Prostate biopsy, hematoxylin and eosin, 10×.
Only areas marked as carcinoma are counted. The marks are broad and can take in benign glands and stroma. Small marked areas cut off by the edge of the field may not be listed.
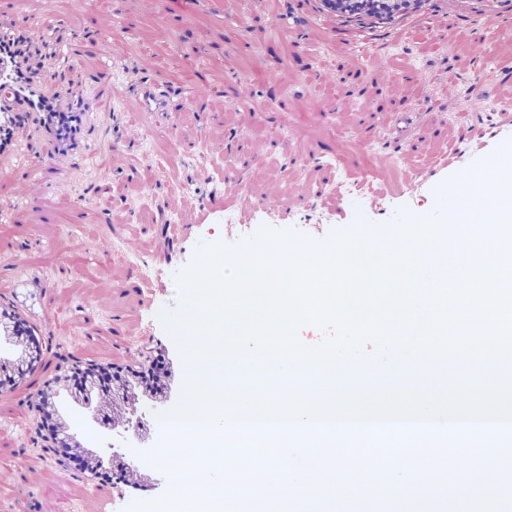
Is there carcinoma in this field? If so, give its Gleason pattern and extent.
No carcinoma. Benign prostate.